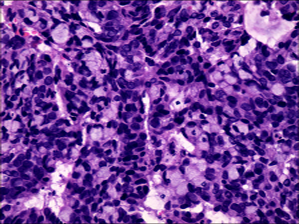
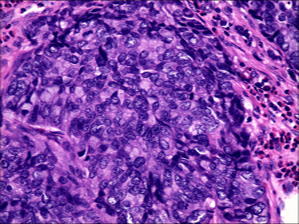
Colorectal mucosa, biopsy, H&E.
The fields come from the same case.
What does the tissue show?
Colorectal adenocarcinoma.